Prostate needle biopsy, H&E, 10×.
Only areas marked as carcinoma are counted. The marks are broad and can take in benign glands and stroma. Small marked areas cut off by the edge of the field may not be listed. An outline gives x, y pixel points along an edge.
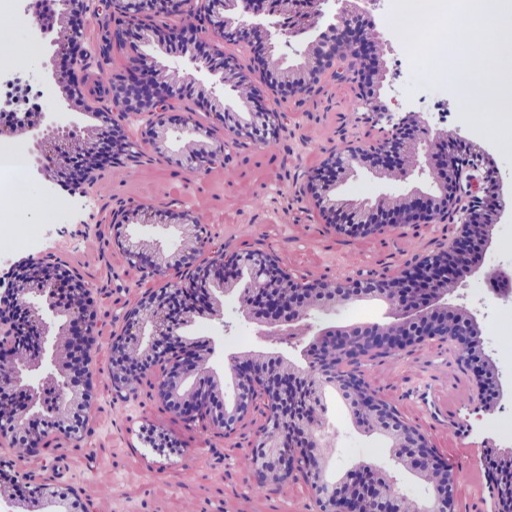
Benign prostatic tissue; no carcinoma.